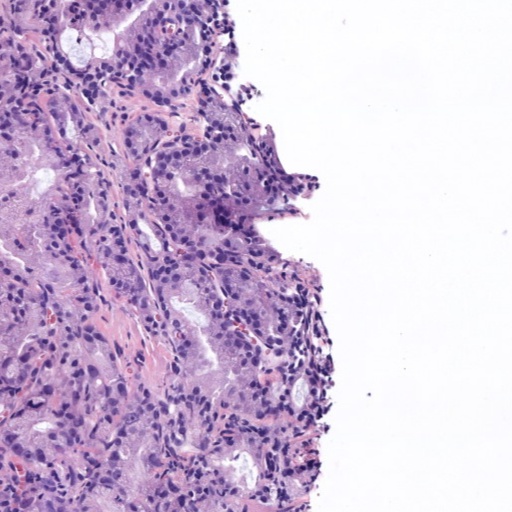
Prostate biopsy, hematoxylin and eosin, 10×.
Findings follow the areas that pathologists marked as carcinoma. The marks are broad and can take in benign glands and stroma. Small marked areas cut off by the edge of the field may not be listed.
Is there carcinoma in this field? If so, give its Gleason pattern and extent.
Yes: adenocarcinoma of the prostate, Gleason pattern 4.
Pattern 4 in nearly all of the tissue.
No cribriform glands.